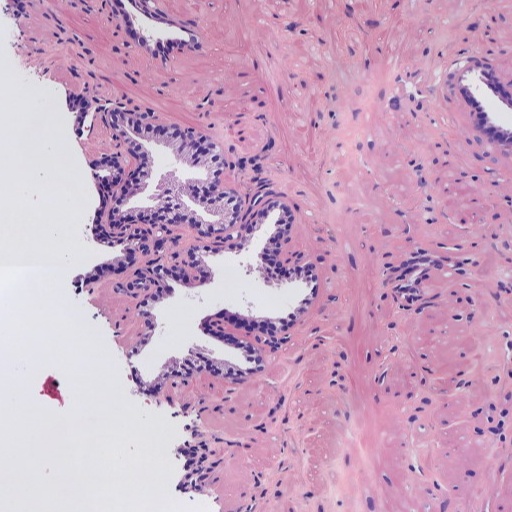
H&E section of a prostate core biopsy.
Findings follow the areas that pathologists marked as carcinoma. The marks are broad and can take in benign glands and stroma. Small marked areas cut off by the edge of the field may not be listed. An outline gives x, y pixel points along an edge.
Benign prostatic tissue; no carcinoma.